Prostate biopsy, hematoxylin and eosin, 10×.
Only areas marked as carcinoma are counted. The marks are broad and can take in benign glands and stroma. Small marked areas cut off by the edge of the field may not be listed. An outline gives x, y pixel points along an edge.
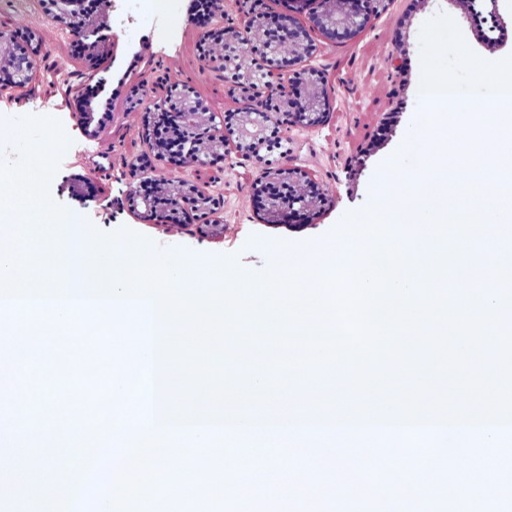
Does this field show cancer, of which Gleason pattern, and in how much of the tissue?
Yes: prostatic adenocarcinoma, Gleason pattern 4.
Pattern 4 in about 10% of the tissue.
Pattern 4:
(172, 81) (143, 118) (150, 153) (158, 162) (175, 167) (220, 165) (229, 159) (231, 148) (221, 123) (214, 117) (217, 114) (189, 81) (182, 78)
(261, 174) (249, 188) (251, 213) (271, 226) (284, 229) (306, 227) (317, 219) (327, 204) (326, 194) (311, 176) (295, 167) (279, 167)